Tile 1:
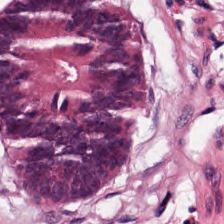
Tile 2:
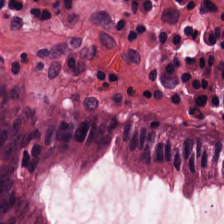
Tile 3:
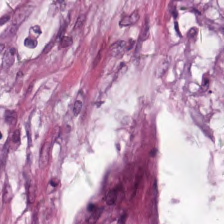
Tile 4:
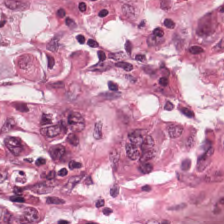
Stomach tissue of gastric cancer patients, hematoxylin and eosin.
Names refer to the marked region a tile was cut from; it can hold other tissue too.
Tile 1: tumor epithelium.
Tile 2: normal mucosa.
Tile 3: stroma.
Tile 4: tumor epithelium.